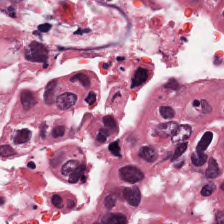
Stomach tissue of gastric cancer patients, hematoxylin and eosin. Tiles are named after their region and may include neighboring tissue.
Region of tumor epithelium.
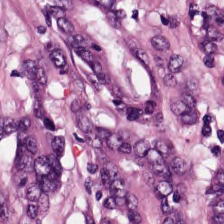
Region of tumor epithelium.
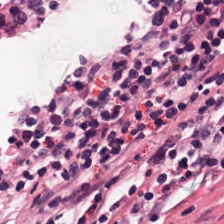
Region of lymphocyte aggregate.
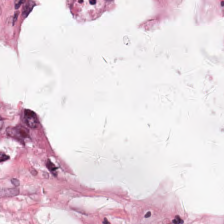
Region of mucin.